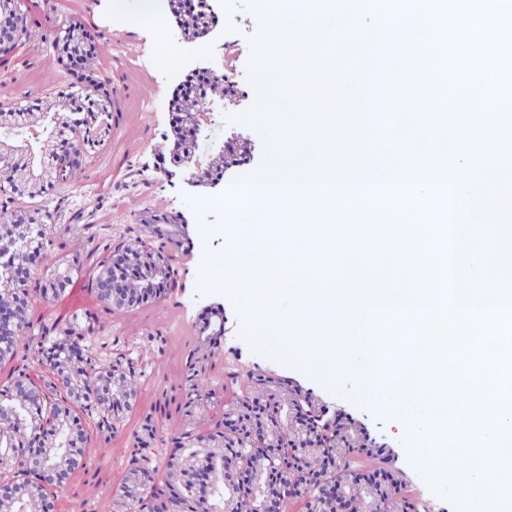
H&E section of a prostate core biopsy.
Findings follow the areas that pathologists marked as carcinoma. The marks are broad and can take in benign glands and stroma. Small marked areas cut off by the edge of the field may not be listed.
Adenocarcinoma of the prostate, Gleason pattern 4 in about 25% of the tissue.
No cribriform glands.